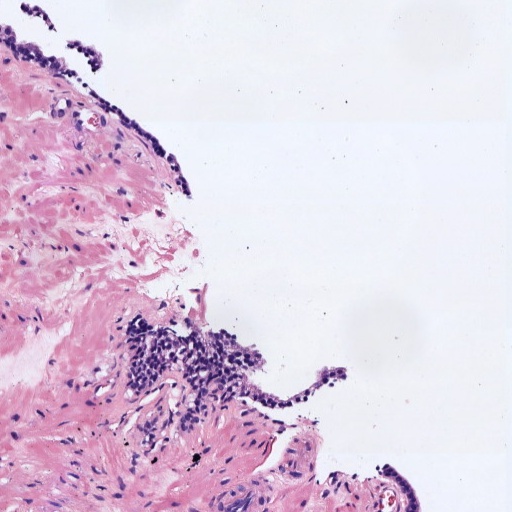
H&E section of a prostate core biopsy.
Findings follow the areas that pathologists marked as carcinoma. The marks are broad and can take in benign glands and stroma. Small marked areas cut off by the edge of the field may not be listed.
No carcinoma. Benign prostate.